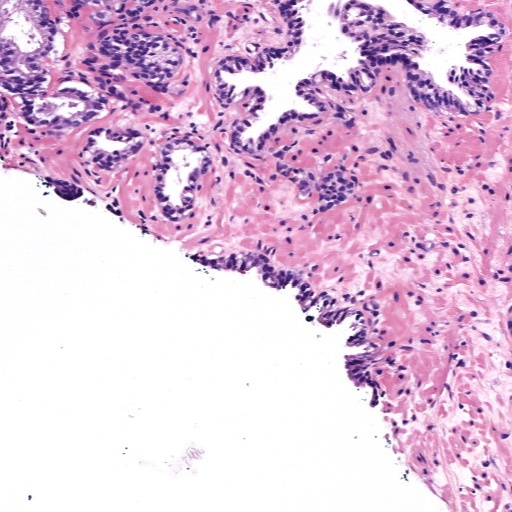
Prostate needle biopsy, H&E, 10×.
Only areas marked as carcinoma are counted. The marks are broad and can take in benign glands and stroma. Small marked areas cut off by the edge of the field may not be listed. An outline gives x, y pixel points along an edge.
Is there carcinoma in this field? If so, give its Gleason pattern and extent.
Yes: adenocarcinoma, Gleason pattern 3.
Pattern 3 in under 5% of the tissue.
Pattern 3:
0,0 0,56 13,70 41,74 61,47 60,19 49,7 49,0